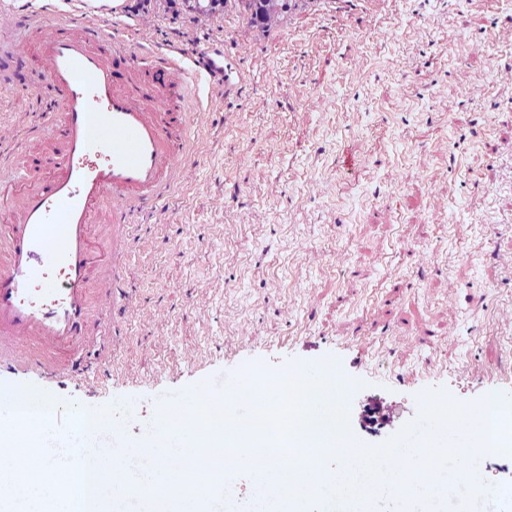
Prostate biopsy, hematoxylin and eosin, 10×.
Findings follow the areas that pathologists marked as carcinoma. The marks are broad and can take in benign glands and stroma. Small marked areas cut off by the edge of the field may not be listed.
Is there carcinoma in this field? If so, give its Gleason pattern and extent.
Yes: adenocarcinoma, Gleason pattern 5.
Pattern 5 in under 5% of the tissue.